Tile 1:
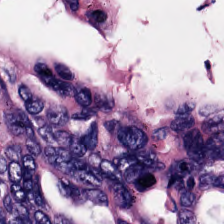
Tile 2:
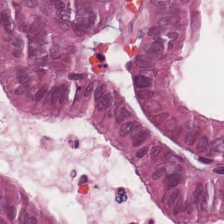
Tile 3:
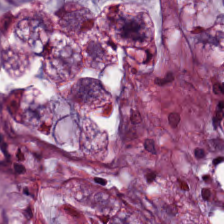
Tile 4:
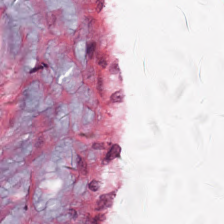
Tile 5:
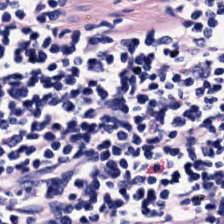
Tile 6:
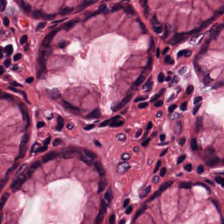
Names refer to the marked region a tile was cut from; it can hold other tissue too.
Tiles from H&E slides of gastric cancer.
Tile 1: tumor epithelium.
Tile 2: tumor epithelium.
Tile 3: tumor epithelium.
Tile 4: mucus.
Tile 5: lymphocyte aggregate.
Tile 6: normal mucosa.